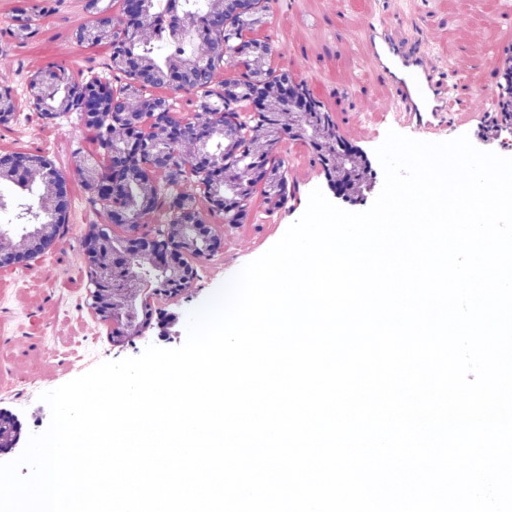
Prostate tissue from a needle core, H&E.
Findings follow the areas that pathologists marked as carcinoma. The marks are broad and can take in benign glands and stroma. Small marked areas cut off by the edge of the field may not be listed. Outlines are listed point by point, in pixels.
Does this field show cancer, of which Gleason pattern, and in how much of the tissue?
Yes: adenocarcinoma of the prostate, Gleason patterns 3 and 4.
Pattern 3 in about 15% and pattern 4 in about 15% of the tissue.
Pattern 3:
27,146 0,150 0,213 9,209 7,190 18,189 24,200 13,217 25,222 23,231 0,226 0,273 10,273 52,255 68,223 63,170 47,154
217,220 187,208 168,213 150,231 121,231 93,218 80,220 72,244 75,300 103,350 124,351 136,343 174,296 223,263 228,235
Pattern 4:
71,85 63,165 96,220 130,231 192,205 202,181 244,148 248,125 241,115 195,116 139,91 106,64 84,67